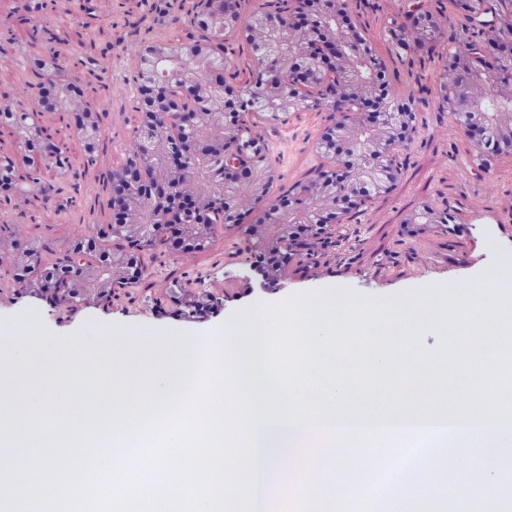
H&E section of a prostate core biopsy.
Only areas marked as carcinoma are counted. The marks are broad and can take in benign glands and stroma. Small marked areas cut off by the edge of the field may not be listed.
Adenocarcinoma of the prostate, Gleason pattern 4 in about 65% and pattern 5 in about 10% of the tissue.